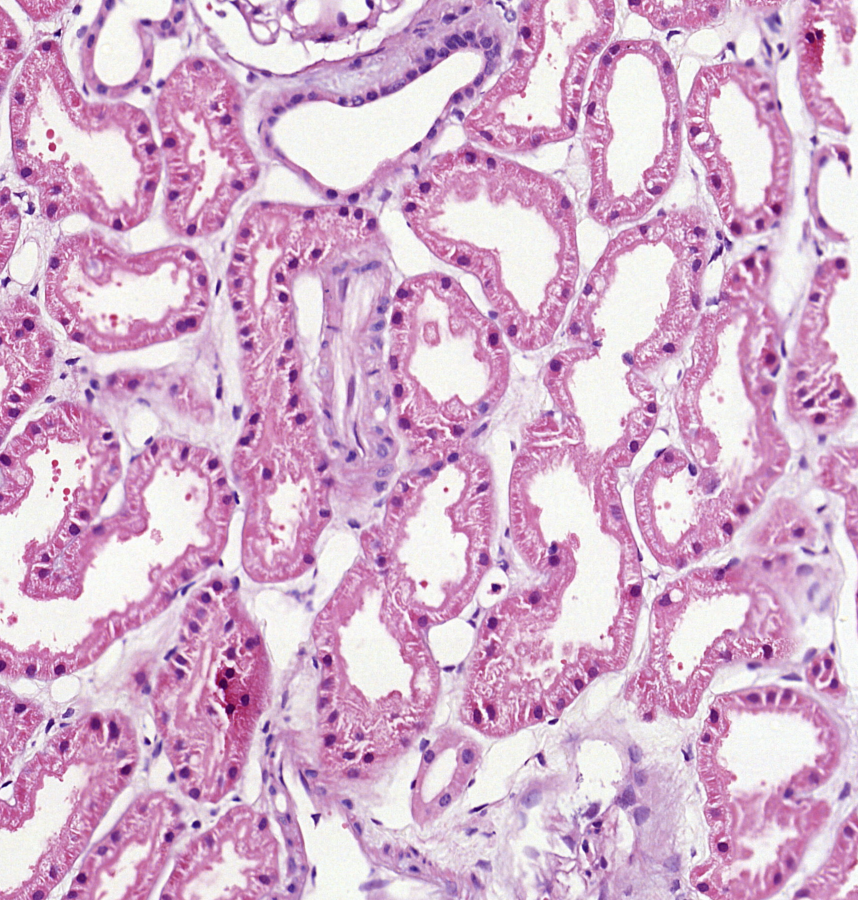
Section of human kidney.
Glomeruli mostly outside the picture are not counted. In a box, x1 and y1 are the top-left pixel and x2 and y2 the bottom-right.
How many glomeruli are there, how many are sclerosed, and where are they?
No whole glomerulus in this field.